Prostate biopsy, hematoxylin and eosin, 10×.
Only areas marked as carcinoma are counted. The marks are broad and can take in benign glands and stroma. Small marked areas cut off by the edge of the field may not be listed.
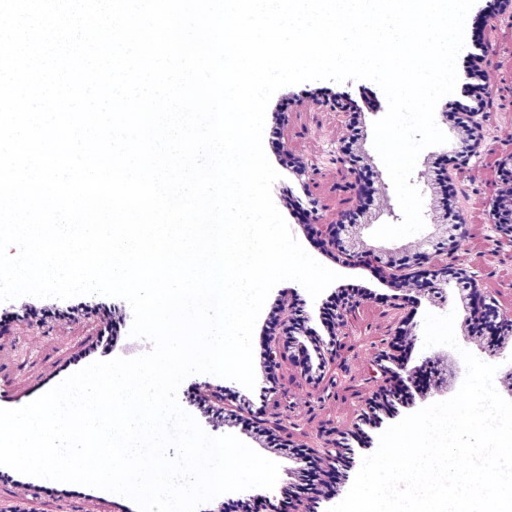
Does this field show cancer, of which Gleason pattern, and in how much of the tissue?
Yes: prostatic adenocarcinoma, Gleason pattern 4.
Pattern 4 in under 5% of the tissue.